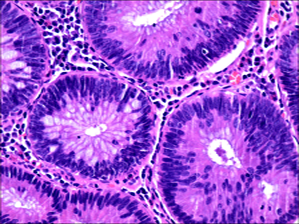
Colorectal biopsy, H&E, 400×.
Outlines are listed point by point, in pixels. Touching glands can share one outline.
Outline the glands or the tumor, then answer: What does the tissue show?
Glands:
(13, 0) (0, 0) (0, 113) (4, 116) (31, 97) (49, 66) (40, 26) (18, 16)
(0, 166) (0, 223) (152, 223) (131, 196) (68, 192)
(151, 102) (109, 75) (61, 75) (28, 112) (27, 139) (38, 159) (98, 179) (129, 173) (154, 142)
(85, 40) (103, 61) (152, 83) (218, 56) (244, 33) (258, 0) (84, 0)
(171, 114) (159, 179) (175, 223) (298, 223) (298, 153) (282, 111) (254, 94) (220, 94) (182, 103)
(294, 31) (283, 37) (284, 42) (280, 47) (282, 51) (280, 68) (284, 88) (289, 96) (292, 117) (295, 124) (298, 124) (298, 31)
Low-grade dysplasia (intraepithelial neoplasia).